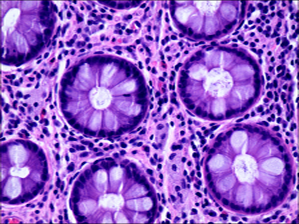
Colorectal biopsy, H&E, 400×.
Findings: benign colorectal glands without dysplasia.